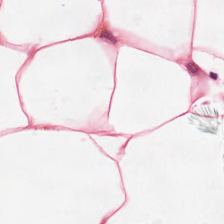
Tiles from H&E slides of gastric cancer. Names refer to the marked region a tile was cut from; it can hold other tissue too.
Region of adipose tissue.